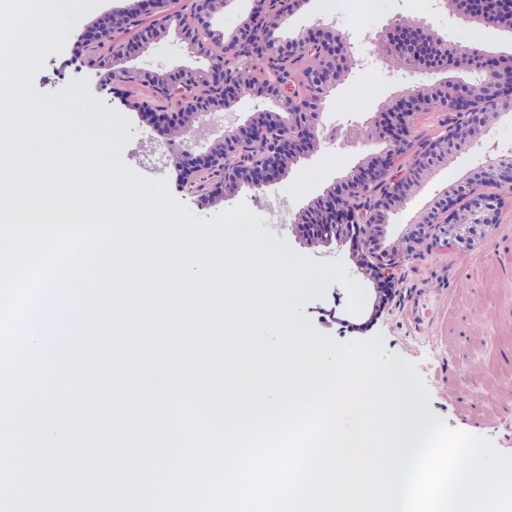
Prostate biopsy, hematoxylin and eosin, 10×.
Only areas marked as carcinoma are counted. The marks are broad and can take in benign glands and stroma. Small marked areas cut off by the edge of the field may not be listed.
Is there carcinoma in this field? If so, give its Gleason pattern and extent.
Benign prostatic tissue; no carcinoma.